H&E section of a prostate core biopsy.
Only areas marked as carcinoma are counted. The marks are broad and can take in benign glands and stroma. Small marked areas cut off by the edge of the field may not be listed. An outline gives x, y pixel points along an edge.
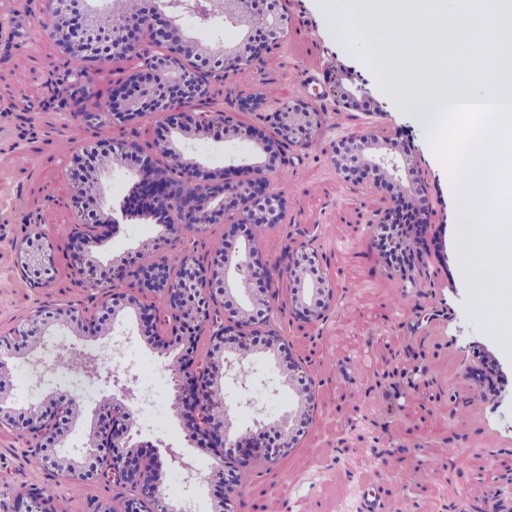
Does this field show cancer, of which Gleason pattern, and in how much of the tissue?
No carcinoma. Benign prostate.